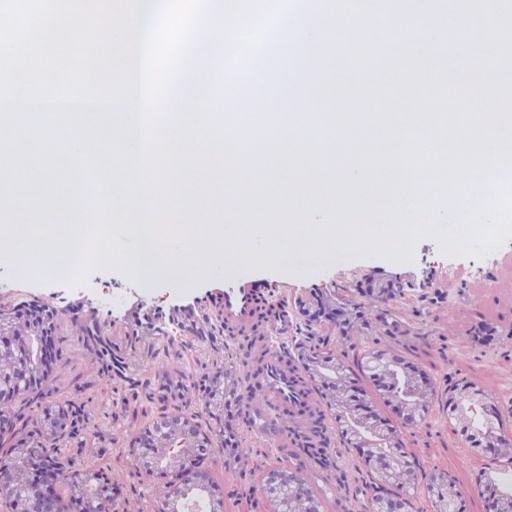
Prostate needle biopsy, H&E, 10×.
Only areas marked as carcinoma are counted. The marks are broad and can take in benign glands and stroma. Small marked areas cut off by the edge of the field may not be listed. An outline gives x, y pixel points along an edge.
Prostatic adenocarcinoma, Gleason pattern 4 in about 80% and pattern 3 in under 5% of the tissue.
Cribriform pattern: absent.
Pattern 4:
511,387 421,362 328,284 207,315 0,301 0,511 465,511 435,440 510,455
Pattern 3:
511,455 496,460 474,461 471,478 476,495 488,511 511,511 511,488 502,487 502,478 511,477